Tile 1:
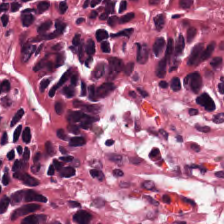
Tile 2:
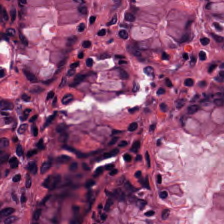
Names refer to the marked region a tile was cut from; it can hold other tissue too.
Gastric cancer specimens, H&E, small tiles scanned at 20×.
Tile 1: tumor epithelium.
Tile 2: normal mucosa.